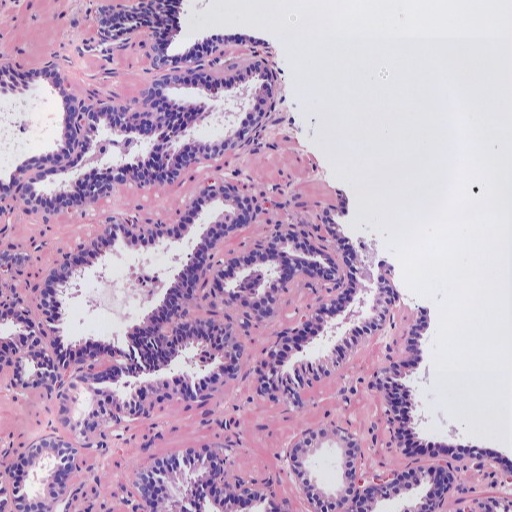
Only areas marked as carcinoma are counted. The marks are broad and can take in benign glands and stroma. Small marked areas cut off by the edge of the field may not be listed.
H&E section of a prostate core biopsy.
Benign prostatic tissue; no carcinoma.